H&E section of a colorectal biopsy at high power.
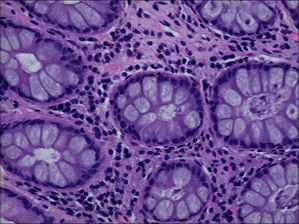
Findings: benign colorectal glands without dysplasia.